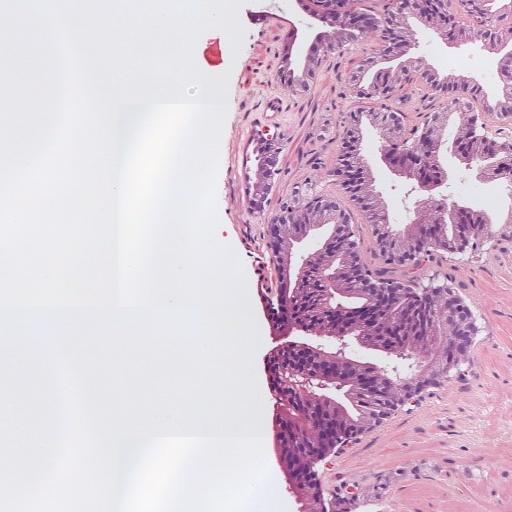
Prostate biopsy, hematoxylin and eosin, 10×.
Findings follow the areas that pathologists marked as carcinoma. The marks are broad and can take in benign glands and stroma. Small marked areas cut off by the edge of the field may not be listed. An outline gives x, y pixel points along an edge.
Prostatic adenocarcinoma, Gleason pattern 3 in about 65% of the tissue.
Pattern 3:
511,0 295,0 319,29 300,76 291,69 292,21 270,14 288,31 280,81 298,100 327,60 362,39 381,39 346,82 333,170 376,238 371,268 333,196 271,213 281,167 271,133 256,131 244,168 247,213 271,223 254,267 274,342 265,367 277,400 276,438 296,511 323,508 321,460 432,394 470,354 475,320 457,284 443,275 392,279 389,269 430,249 469,256 474,242 480,253 511,245 511,140 483,127 487,117 511,120